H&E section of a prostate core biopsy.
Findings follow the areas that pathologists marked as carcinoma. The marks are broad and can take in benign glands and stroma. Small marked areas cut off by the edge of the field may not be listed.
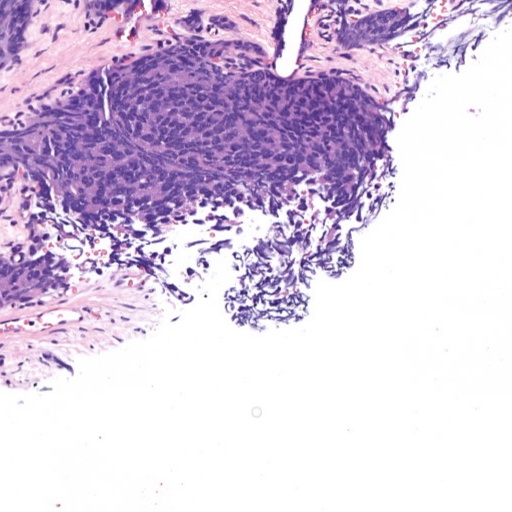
Adenocarcinoma of the prostate, Gleason pattern 5 in about 50% of the tissue.